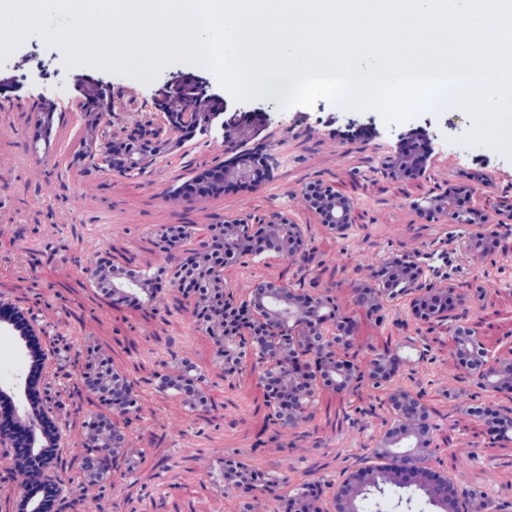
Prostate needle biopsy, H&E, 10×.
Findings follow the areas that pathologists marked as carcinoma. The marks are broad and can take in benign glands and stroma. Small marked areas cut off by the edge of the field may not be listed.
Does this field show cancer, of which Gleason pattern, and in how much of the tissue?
Yes: adenocarcinoma, Gleason pattern 4.
Pattern 4 in nearly all of the tissue.